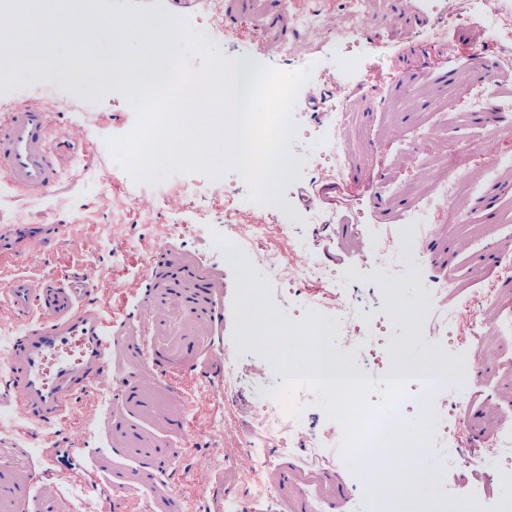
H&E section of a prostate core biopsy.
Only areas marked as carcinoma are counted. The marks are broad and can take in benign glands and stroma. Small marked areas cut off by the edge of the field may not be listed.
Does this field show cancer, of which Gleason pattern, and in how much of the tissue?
No carcinoma. Benign prostate.